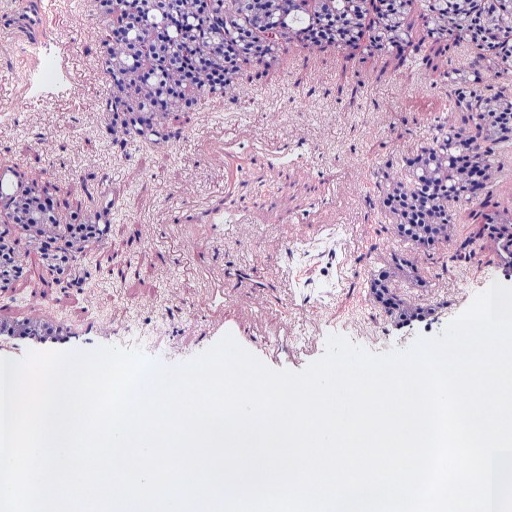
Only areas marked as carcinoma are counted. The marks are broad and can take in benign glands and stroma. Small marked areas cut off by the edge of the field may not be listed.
H&E section of a prostate core biopsy.
Adenocarcinoma, Gleason pattern 4 in about 50% of the tissue.